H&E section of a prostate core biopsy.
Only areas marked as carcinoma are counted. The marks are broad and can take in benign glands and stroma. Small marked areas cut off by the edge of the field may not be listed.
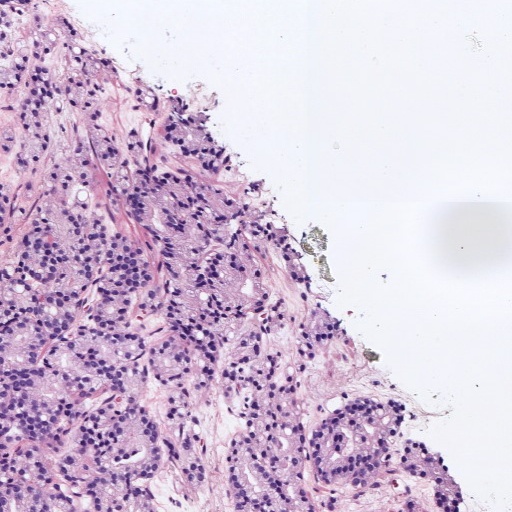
Diagnosis: adenocarcinoma
Gleason pattern 4: nearly all of the tissue